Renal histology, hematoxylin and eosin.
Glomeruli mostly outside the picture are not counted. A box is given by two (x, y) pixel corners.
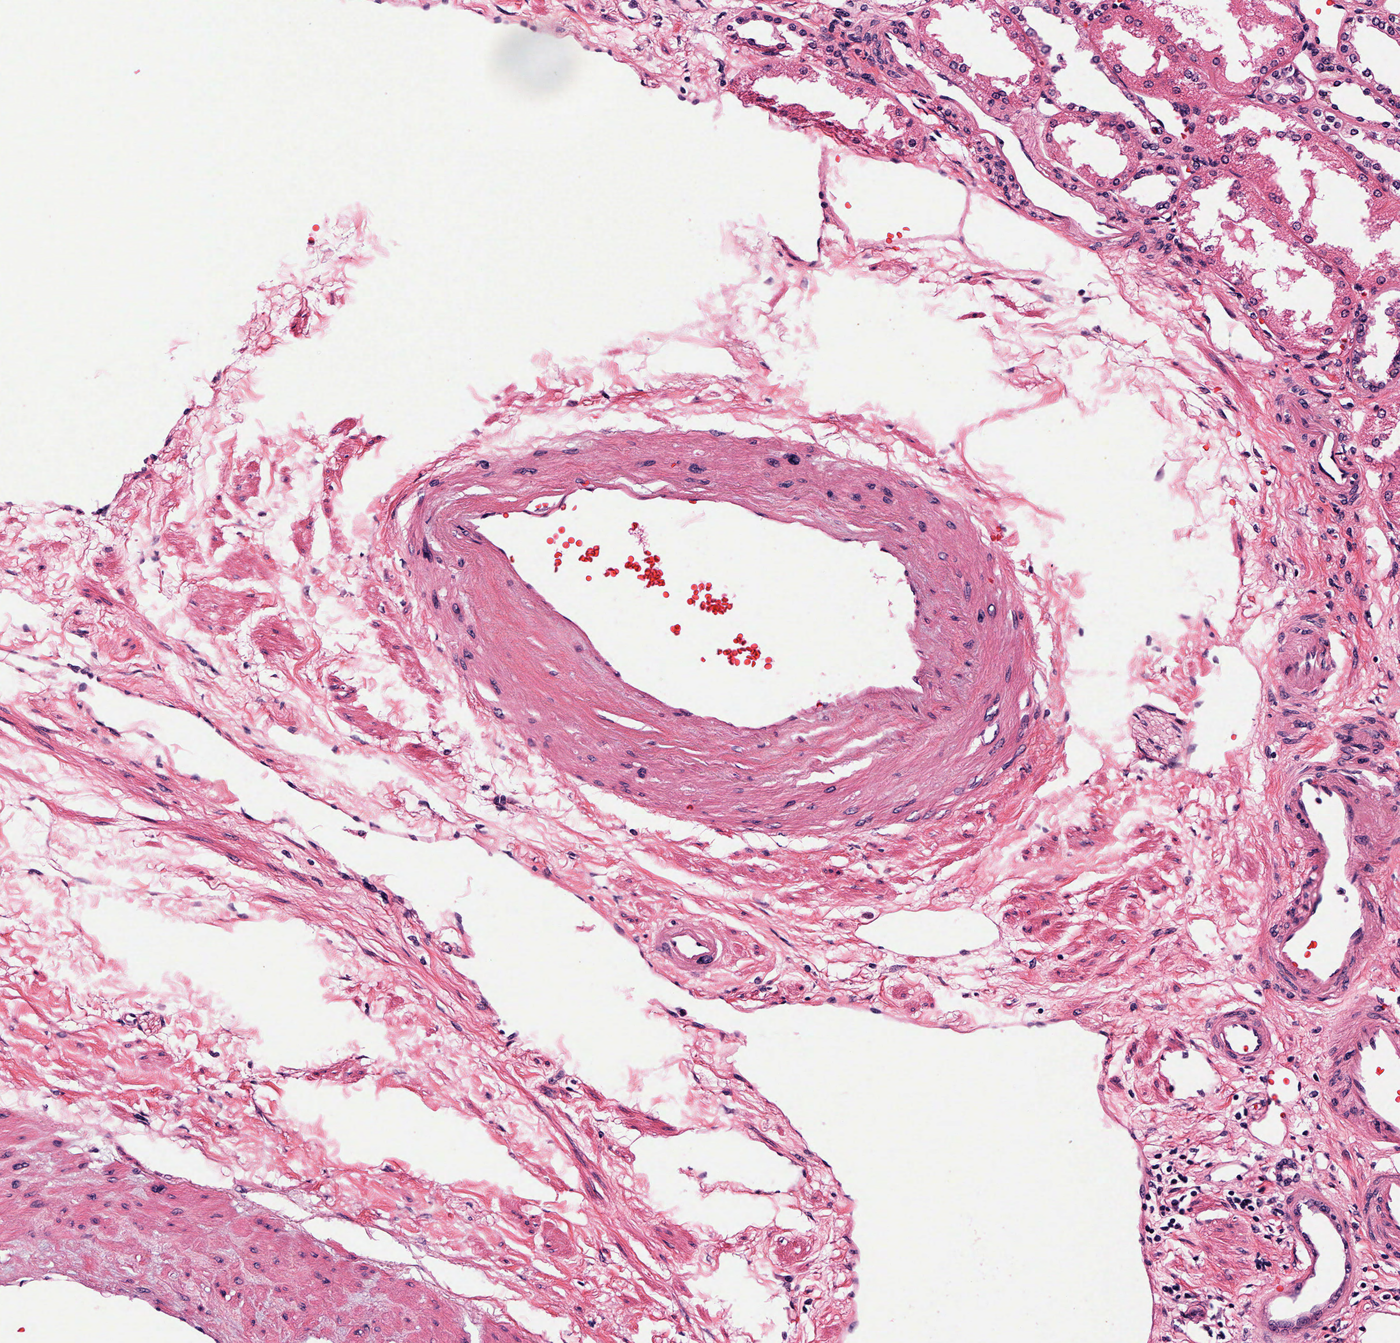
No glomeruli in this field.